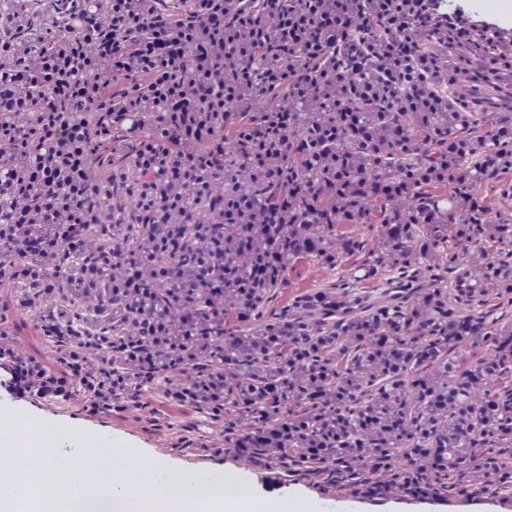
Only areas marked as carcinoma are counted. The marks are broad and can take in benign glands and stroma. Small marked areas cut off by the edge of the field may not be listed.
Prostate tissue from a needle core, H&E.
Diagnosis: prostatic adenocarcinoma
Gleason pattern 5: nearly all of the tissue